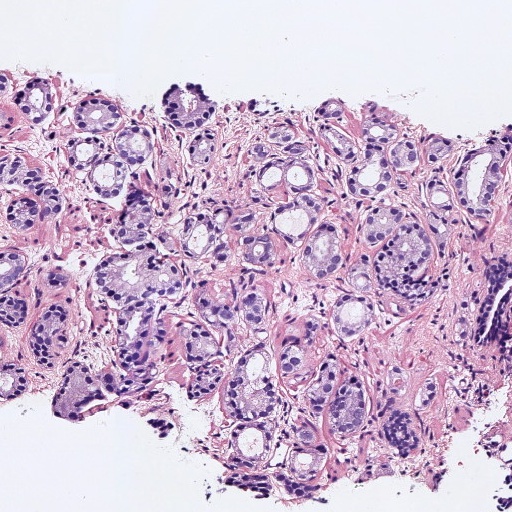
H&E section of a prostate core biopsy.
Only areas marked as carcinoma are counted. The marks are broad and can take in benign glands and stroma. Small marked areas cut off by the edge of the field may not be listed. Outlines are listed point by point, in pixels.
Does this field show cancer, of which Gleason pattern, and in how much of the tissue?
Yes: adenocarcinoma, Gleason pattern 3.
Pattern 3 in about 40% of the tissue.
Pattern 3:
0,65 0,153 57,147 92,191 87,197 107,209 118,236 111,255 85,278 88,304 175,300 168,320 173,355 187,367 223,362 224,413 232,426 258,426 286,408 279,346 305,291 322,287 322,320 335,347 365,343 384,321 369,263 376,243 411,213 447,240 476,241 491,227 511,172 509,152 494,145 466,148 444,166 395,178 380,156 359,155 343,132 352,119 350,105 335,96 319,104 318,147 310,161 291,158 256,168 253,191 271,209 271,220 241,232 235,200 211,197 222,120 200,83 168,86 154,124 139,126 98,88 85,88 65,106 31,68